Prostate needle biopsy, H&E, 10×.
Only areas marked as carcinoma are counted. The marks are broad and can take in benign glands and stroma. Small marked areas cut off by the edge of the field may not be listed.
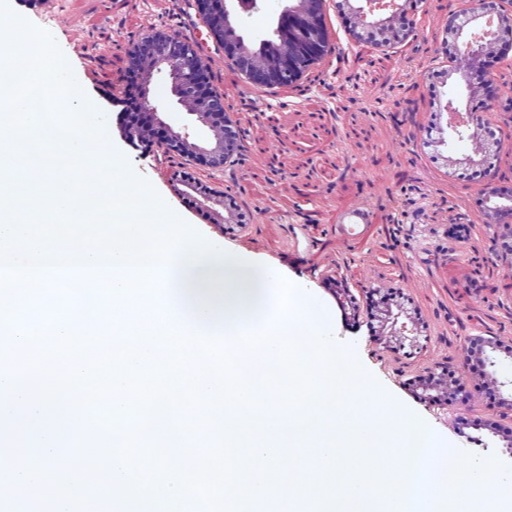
Adenocarcinoma, Gleason pattern 3 in about 20% of the tissue.